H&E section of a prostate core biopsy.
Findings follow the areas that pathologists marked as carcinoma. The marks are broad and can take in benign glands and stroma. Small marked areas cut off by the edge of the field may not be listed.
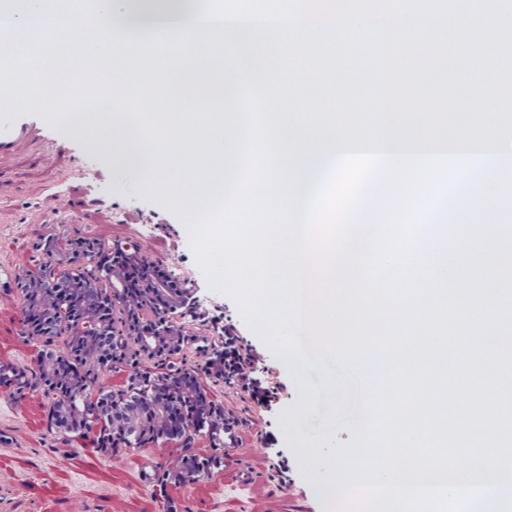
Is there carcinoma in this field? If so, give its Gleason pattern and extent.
Yes: adenocarcinoma, Gleason pattern 4.
Pattern 4 in about 65% of the tissue.